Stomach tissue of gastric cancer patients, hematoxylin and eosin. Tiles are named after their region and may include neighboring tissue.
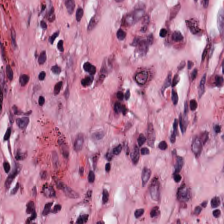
Stroma.
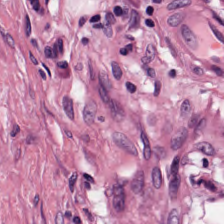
Stroma.
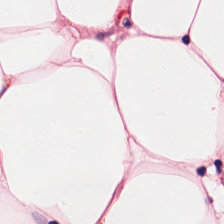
Adipose tissue.
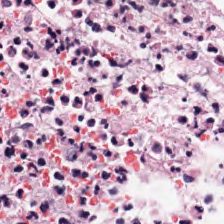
Debris.
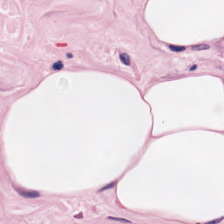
Adipose tissue.
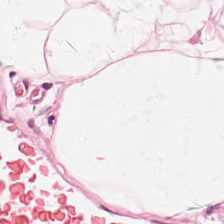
Adipose tissue.